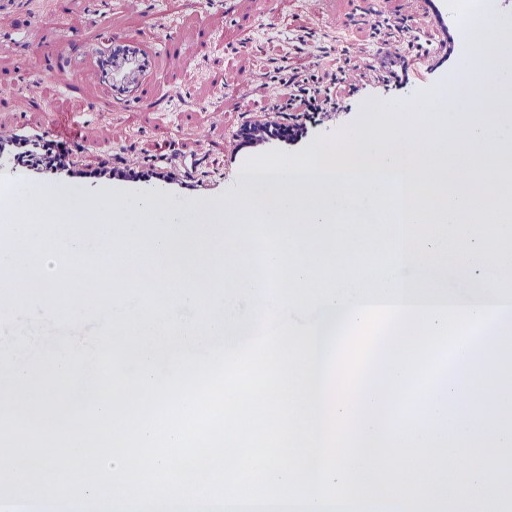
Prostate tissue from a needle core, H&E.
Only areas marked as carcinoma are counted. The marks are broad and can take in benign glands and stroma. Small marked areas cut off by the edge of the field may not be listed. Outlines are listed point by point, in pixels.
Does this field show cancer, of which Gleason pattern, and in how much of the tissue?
No carcinoma. Benign prostate.